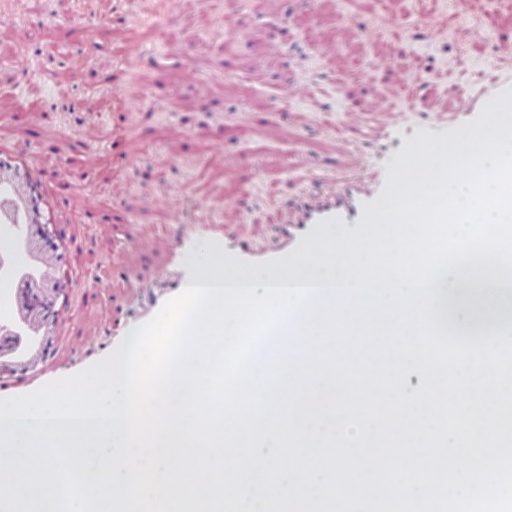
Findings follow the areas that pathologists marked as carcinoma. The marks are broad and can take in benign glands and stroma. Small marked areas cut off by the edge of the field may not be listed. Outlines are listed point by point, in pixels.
Prostate biopsy, hematoxylin and eosin, 10×.
No carcinoma. Benign prostate.